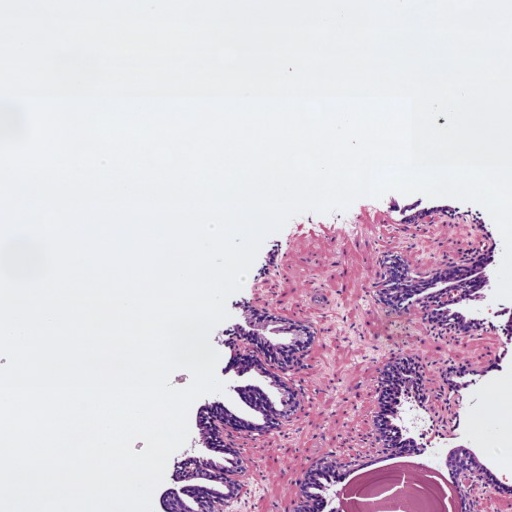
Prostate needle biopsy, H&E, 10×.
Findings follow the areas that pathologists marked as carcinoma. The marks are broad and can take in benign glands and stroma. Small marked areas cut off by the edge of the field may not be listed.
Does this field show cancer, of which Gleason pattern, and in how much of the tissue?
Benign prostatic tissue; no carcinoma.